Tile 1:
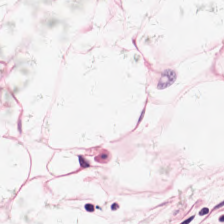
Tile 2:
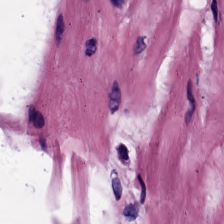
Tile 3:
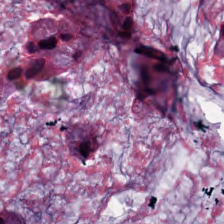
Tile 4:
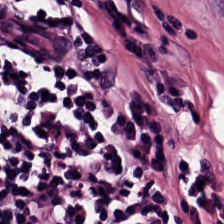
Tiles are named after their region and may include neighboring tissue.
Stomach tissue of gastric cancer patients, hematoxylin and eosin.
Tile 1: adipose tissue.
Tile 2: smooth muscle.
Tile 3: debris.
Tile 4: lymphocyte aggregate.